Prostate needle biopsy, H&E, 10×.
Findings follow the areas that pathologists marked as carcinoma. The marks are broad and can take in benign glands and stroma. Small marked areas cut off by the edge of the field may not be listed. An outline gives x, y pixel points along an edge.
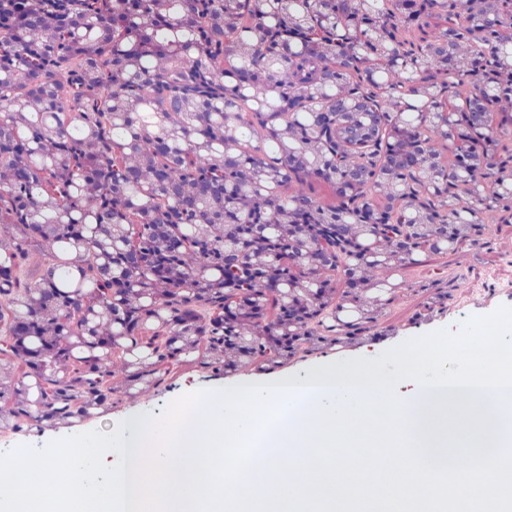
Adenocarcinoma of the prostate, Gleason pattern 4 in nearly all of the tissue.
Pattern 4:
0,0 0,430 427,318 502,262 511,0